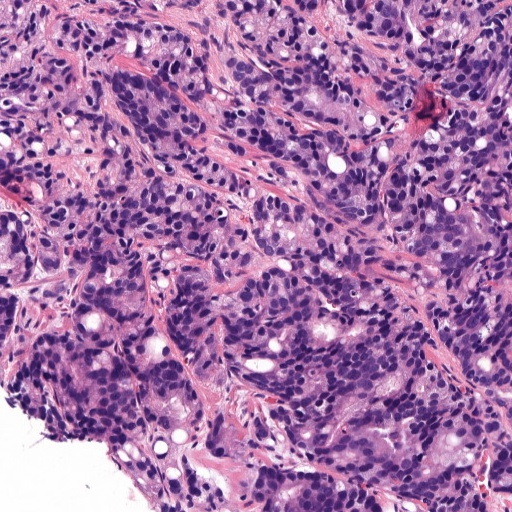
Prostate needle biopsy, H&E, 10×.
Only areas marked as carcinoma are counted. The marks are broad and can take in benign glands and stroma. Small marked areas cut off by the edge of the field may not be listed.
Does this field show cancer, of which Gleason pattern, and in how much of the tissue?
Yes: prostatic adenocarcinoma, Gleason pattern 4.
Pattern 4 in about 20% of the tissue.